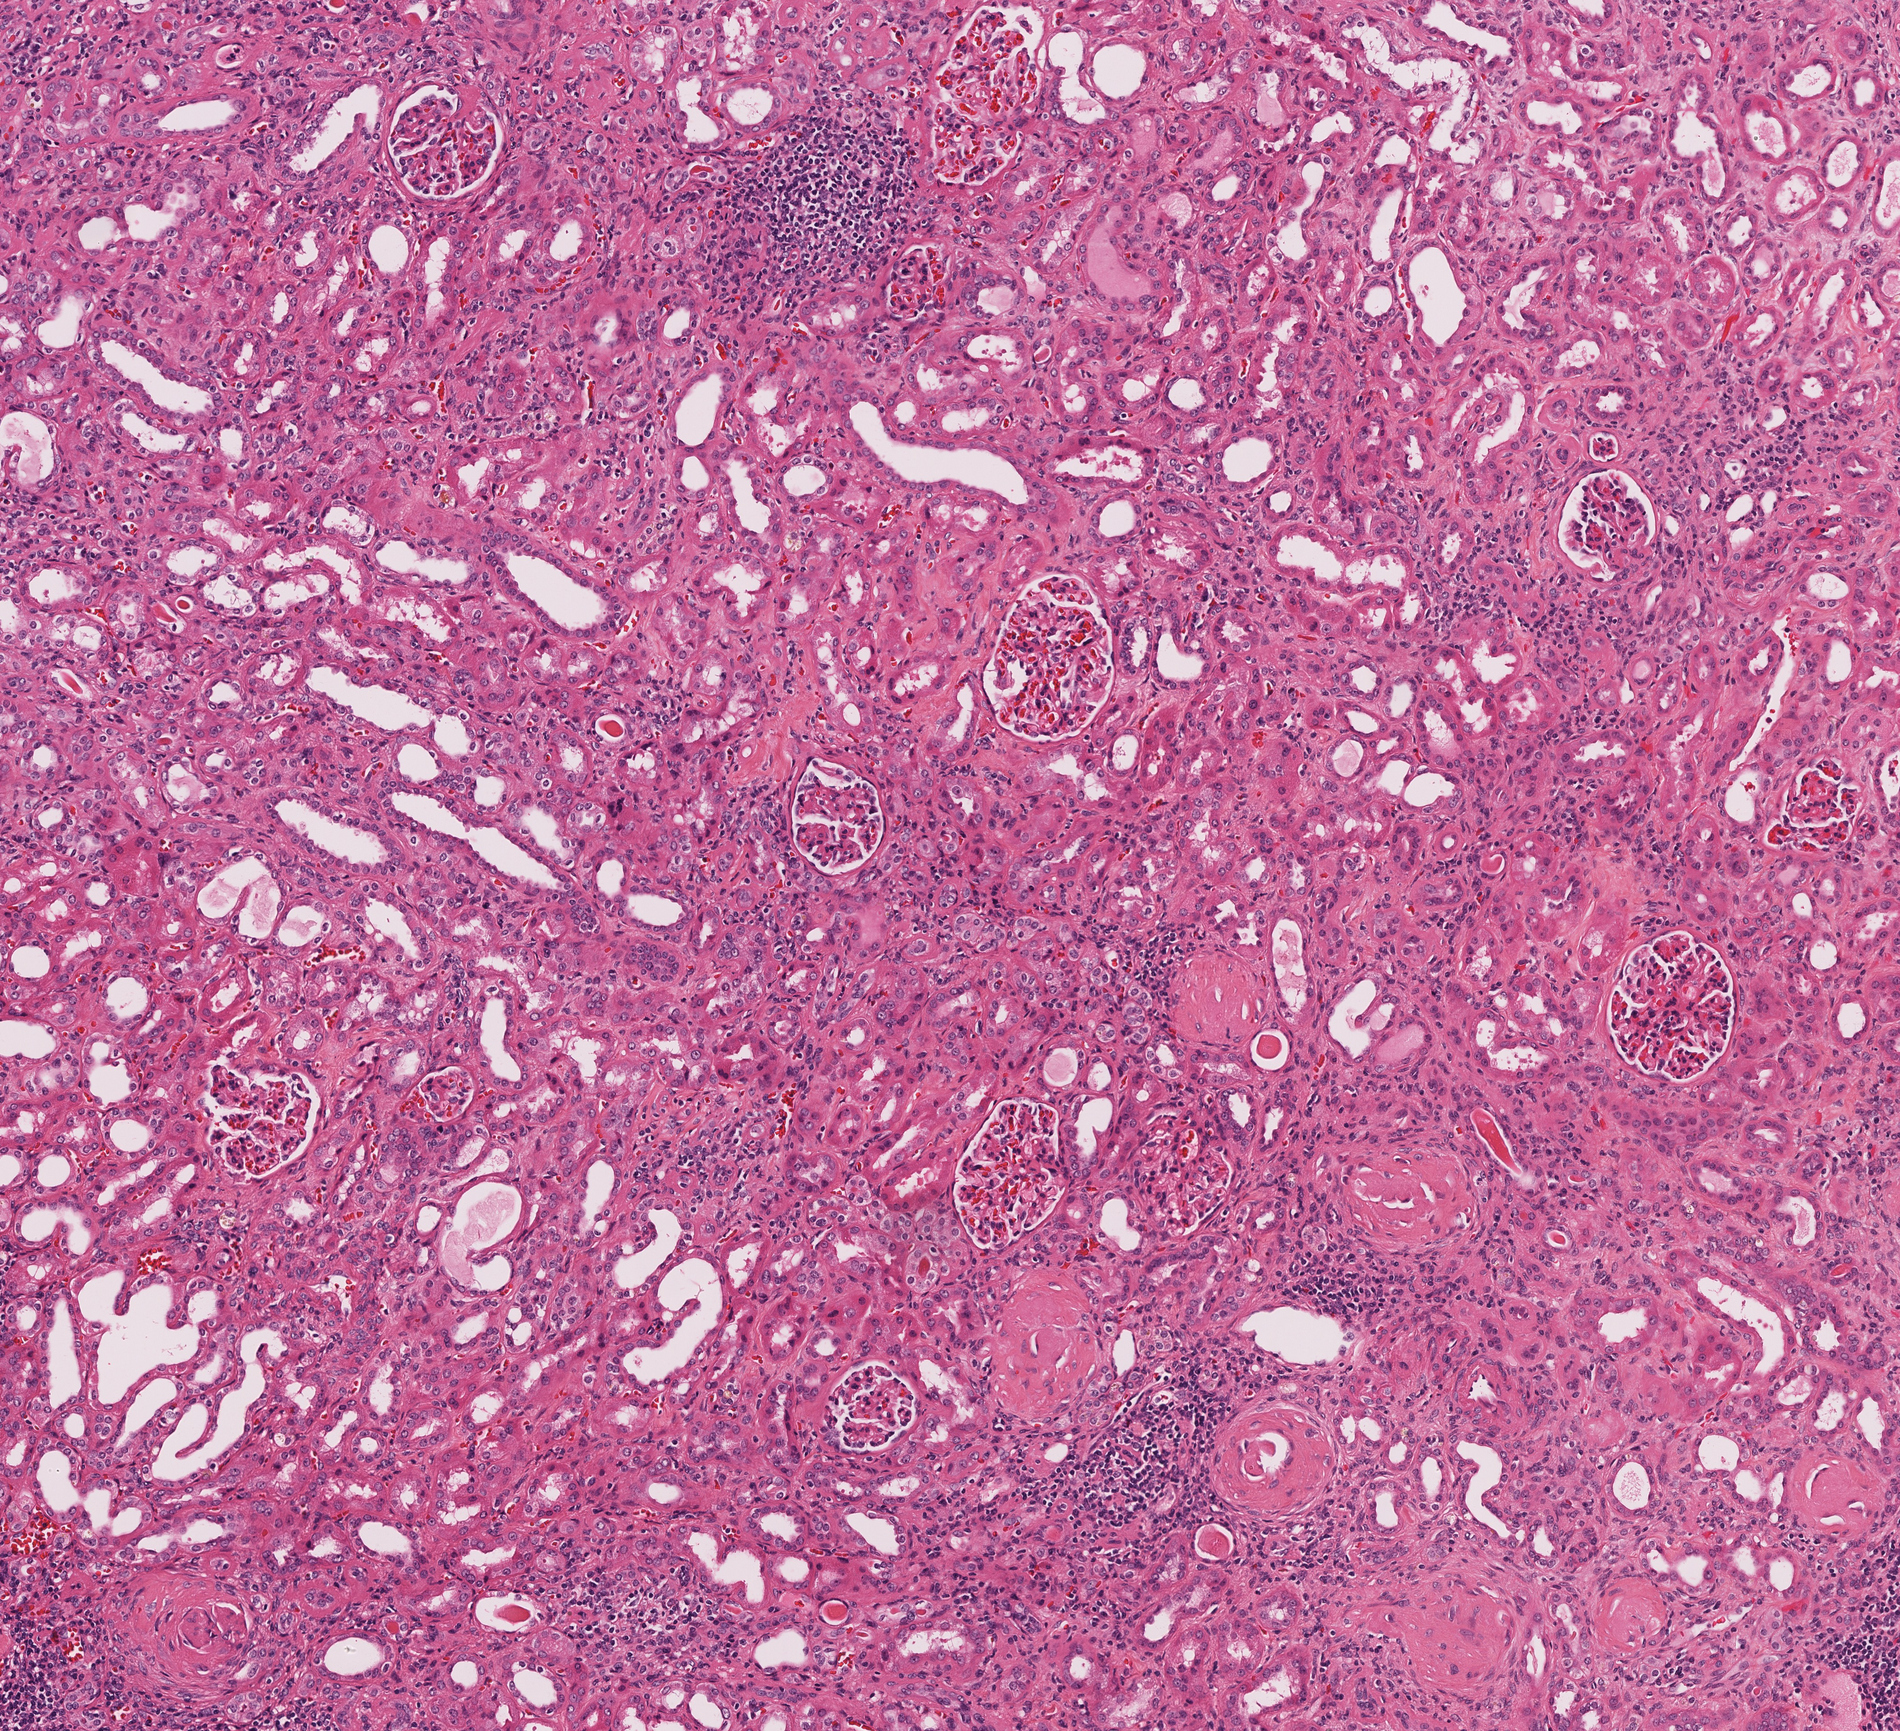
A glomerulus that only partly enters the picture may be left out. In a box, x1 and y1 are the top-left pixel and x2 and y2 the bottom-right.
Section of human kidney stained with hematoxylin and eosin.
19 glomeruli: 11 normal and 8 sclerosed, so 42% are sclerosed.
Sclerosed:
- x1=125 y1=1575 x2=261 y2=1691
- x1=984 y1=1268 x2=1096 y2=1413
- x1=1169 y1=957 x2=1266 y2=1050
- x1=1206 y1=1410 x2=1343 y2=1517
- x1=1344 y1=1149 x2=1470 y2=1246
- x1=1371 y1=1576 x2=1518 y2=1687
- x1=1592 y1=1581 x2=1677 y2=1655
- x1=1777 y1=1446 x2=1888 y2=1538
Normal:
- x1=182 y1=1063 x2=326 y2=1186
- x1=365 y1=73 x2=515 y2=213
- x1=782 y1=758 x2=897 y2=882
- x1=817 y1=1355 x2=925 y2=1460
- x1=923 y1=0 x2=1063 y2=190 (cut by the edge)
- x1=947 y1=1088 x2=1071 y2=1257
- x1=977 y1=563 x2=1125 y2=751
- x1=1126 y1=1126 x2=1240 y2=1227
- x1=1544 y1=468 x2=1662 y2=591
- x1=1595 y1=927 x2=1746 y2=1091
- x1=1762 y1=747 x2=1867 y2=863